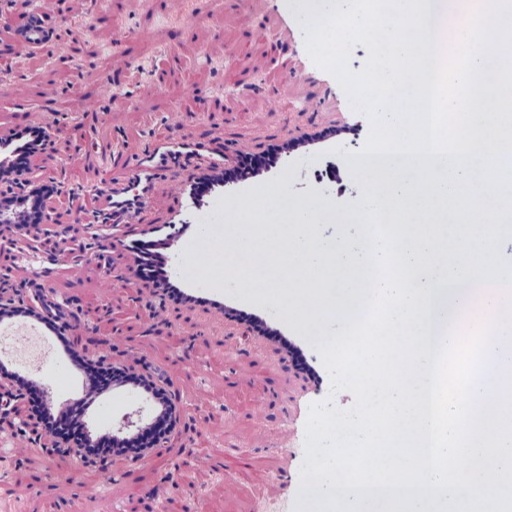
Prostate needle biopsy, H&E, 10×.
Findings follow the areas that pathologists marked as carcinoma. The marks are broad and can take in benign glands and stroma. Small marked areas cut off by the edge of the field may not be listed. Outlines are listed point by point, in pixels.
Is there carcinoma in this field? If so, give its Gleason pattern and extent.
No carcinoma. Benign prostate.